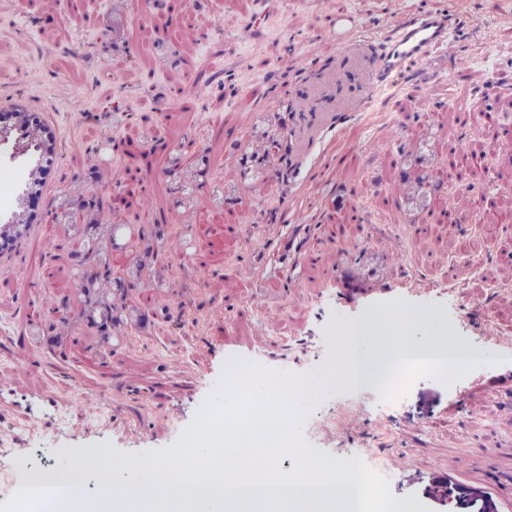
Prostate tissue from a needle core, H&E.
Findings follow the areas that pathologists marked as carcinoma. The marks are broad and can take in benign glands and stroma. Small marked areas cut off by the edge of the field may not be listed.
Prostatic adenocarcinoma, Gleason pattern 5 in about 15% of the tissue.